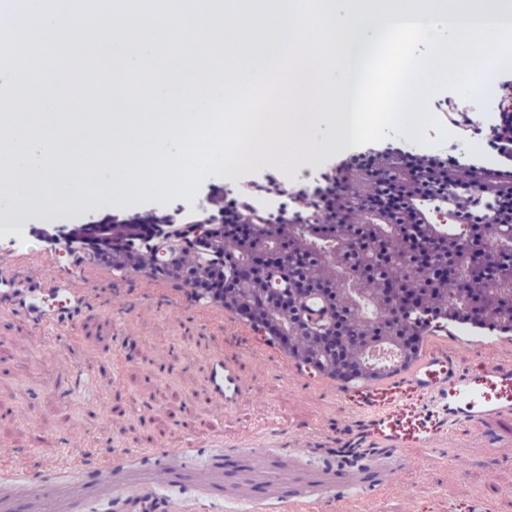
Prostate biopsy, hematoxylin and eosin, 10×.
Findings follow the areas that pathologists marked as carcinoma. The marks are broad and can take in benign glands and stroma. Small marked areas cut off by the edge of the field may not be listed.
Adenocarcinoma of the prostate, Gleason pattern 4 in about 35% of the tissue.
There is a cribriform component.